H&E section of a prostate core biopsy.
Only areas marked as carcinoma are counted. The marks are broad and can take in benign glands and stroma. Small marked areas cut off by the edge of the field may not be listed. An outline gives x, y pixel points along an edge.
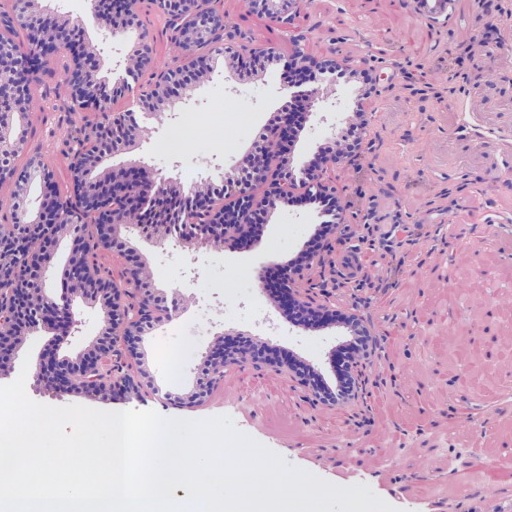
Benign prostatic tissue; no carcinoma.